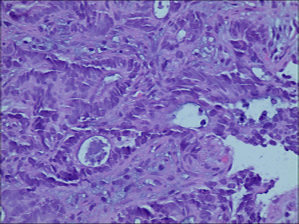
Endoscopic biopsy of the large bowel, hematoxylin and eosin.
Impression: adenocarcinoma.